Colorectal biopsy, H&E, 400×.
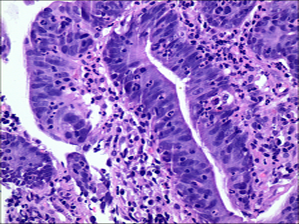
The findings are those of adenocarcinoma.